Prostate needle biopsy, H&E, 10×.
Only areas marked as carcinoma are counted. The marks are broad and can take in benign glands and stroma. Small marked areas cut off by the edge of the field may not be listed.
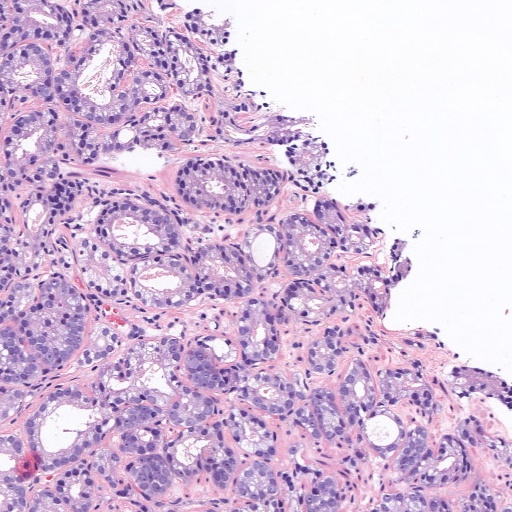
Diagnosis: adenocarcinoma of the prostate
Gleason pattern 3: nearly all of the tissue